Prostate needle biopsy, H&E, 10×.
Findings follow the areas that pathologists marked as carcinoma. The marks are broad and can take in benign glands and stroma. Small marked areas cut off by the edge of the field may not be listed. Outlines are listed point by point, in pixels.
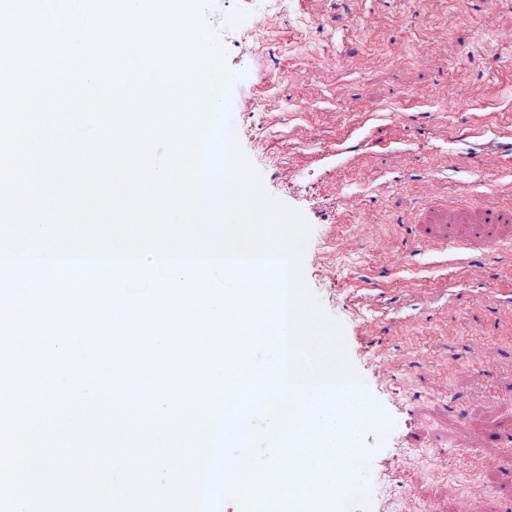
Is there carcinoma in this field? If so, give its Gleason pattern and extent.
No carcinoma. Benign prostate.